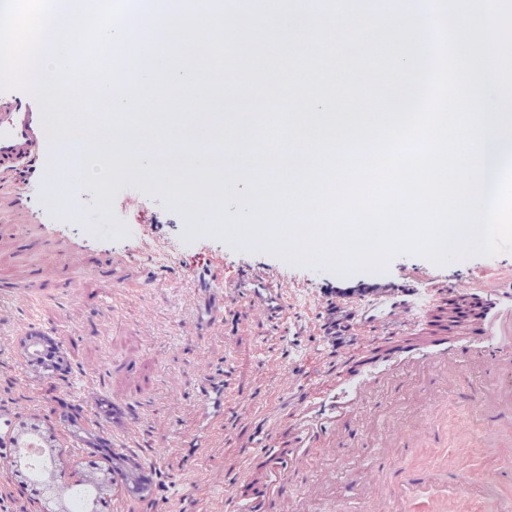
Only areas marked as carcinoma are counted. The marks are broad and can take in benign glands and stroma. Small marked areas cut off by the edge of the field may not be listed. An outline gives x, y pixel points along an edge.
Prostate biopsy, hematoxylin and eosin, 10×.
Prostatic adenocarcinoma, Gleason pattern 4 in about 10% and pattern 3 in under 5% of the tissue.
Cribriform pattern: absent.
Pattern 4:
(97, 390) (45, 394) (40, 418) (0, 408) (0, 468) (12, 490) (40, 511) (73, 511) (69, 493) (76, 488) (89, 489) (87, 511) (110, 511) (121, 493) (132, 499) (149, 494) (155, 474) (145, 455) (102, 429) (105, 422) (130, 424) (128, 411)
Pattern 3:
(24, 330) (20, 337) (25, 357) (31, 363) (30, 364) (40, 372) (45, 372) (46, 375) (56, 380) (64, 379) (65, 376) (68, 376) (69, 364) (57, 351) (53, 341) (48, 338) (49, 336) (35, 327)